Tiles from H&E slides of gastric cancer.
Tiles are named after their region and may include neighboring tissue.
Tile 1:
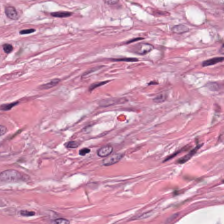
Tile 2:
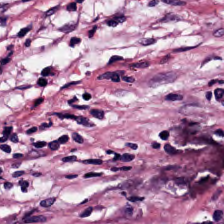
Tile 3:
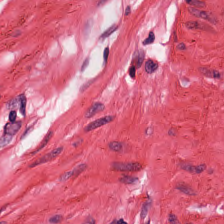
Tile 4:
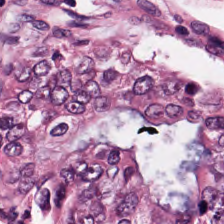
Tile 1: stroma.
Tile 2: stroma.
Tile 3: smooth muscle.
Tile 4: tumor epithelium.